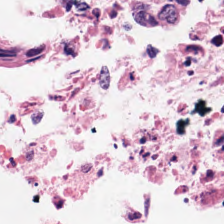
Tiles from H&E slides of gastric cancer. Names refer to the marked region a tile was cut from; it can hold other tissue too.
Region of debris.
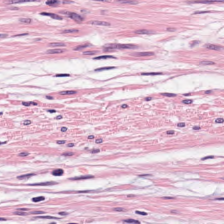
Region of stroma.
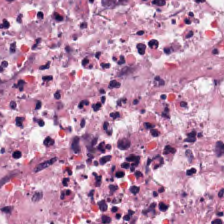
Region of debris.
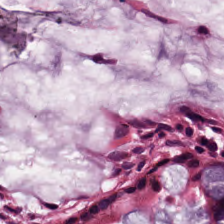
Region of mucin.
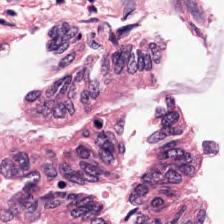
Region of tumor epithelium.
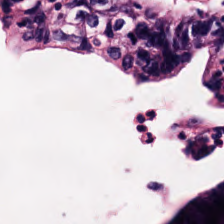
Region of tumor epithelium.